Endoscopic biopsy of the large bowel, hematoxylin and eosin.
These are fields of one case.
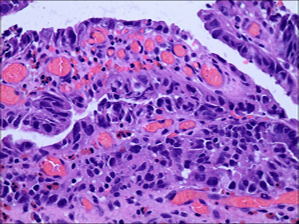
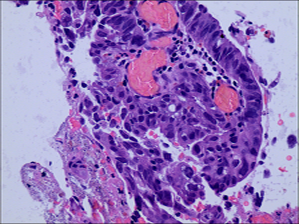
Impression: adenocarcinoma.